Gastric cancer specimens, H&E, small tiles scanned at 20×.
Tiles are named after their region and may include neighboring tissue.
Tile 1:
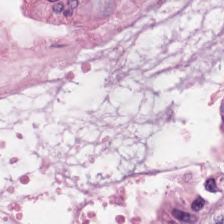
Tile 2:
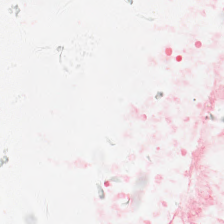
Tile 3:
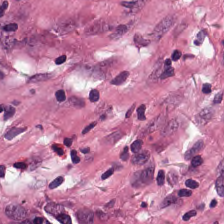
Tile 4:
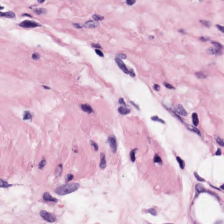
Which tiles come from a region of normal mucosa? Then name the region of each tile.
None of them.
Tile 1: mucus.
Tile 2: mucus.
Tile 3: stroma.
Tile 4: muscle.